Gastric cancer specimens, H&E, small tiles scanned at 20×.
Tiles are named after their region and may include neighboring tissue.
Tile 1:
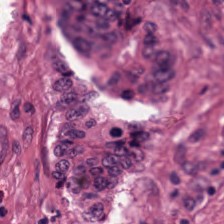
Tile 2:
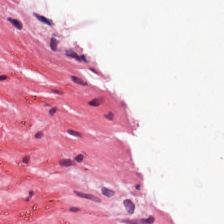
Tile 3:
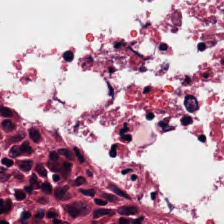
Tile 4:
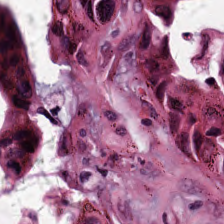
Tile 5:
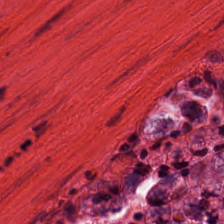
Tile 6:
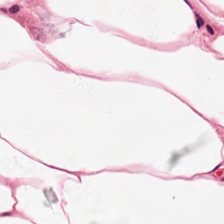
Tile 1: tumor epithelium.
Tile 2: smooth muscle.
Tile 3: debris.
Tile 4: tumor epithelium.
Tile 5: smooth muscle.
Tile 6: adipose tissue.